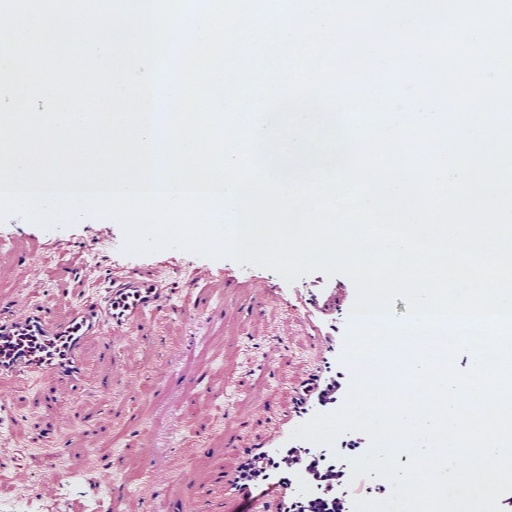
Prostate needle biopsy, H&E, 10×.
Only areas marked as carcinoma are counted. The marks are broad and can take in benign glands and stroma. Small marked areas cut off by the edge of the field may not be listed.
Benign prostatic tissue; no carcinoma.